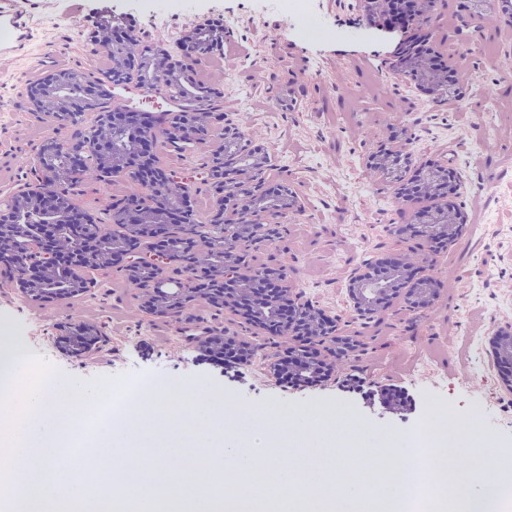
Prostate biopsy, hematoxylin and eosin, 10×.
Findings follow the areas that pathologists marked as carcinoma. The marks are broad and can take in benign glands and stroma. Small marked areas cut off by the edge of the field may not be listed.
Adenocarcinoma, Gleason pattern 4 in about 55% and pattern 3 in under 5% of the tissue.
No cribriform glands.